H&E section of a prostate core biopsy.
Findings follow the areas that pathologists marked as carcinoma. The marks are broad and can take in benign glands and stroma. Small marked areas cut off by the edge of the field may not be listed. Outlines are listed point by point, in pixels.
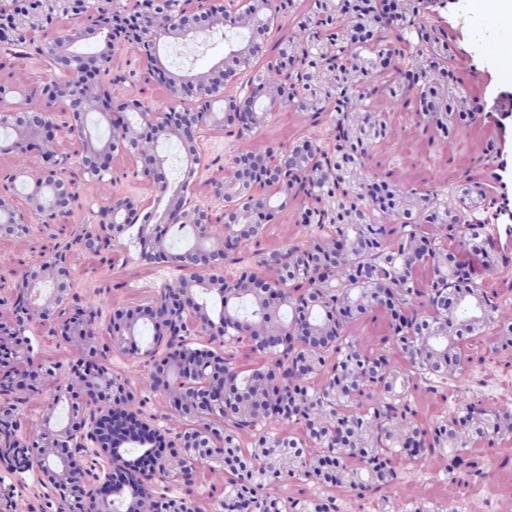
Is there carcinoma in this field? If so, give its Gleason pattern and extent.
Yes: prostatic adenocarcinoma, Gleason pattern 4.
Pattern 4 in about 60% of the tissue.
Pattern 4:
(0, 96) (24, 81) (35, 50) (78, 17) (127, 4) (150, 14) (180, 17) (234, 0) (0, 0)
(448, 0) (318, 0) (198, 115) (223, 150) (176, 223) (193, 326) (160, 369) (176, 486) (149, 511) (382, 511) (511, 443) (511, 141)